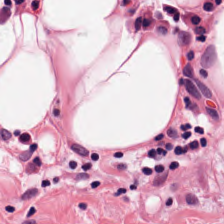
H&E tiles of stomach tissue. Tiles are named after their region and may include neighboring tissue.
Adipose tissue.